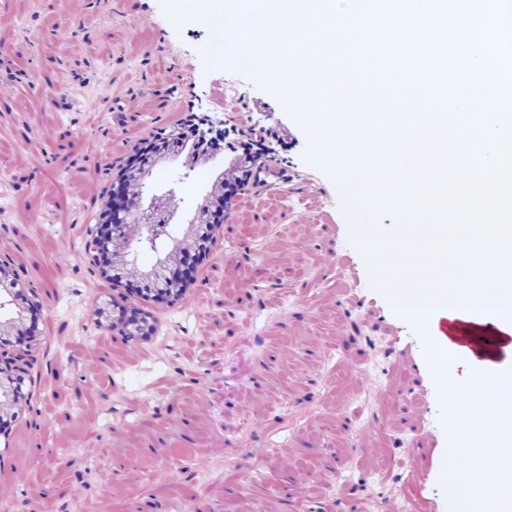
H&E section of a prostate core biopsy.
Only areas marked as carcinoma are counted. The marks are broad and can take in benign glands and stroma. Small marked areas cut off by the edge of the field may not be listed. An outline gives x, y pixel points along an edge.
No carcinoma. Benign prostate.